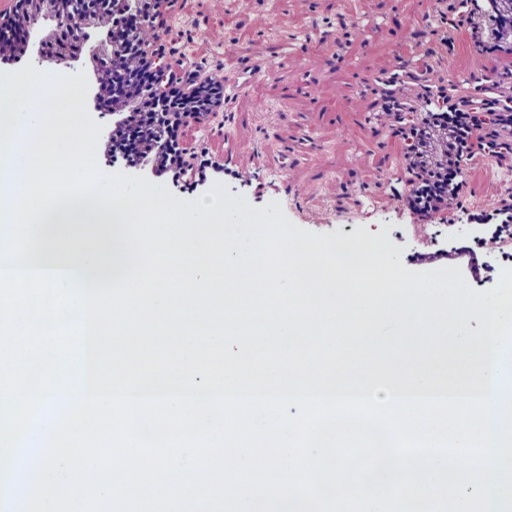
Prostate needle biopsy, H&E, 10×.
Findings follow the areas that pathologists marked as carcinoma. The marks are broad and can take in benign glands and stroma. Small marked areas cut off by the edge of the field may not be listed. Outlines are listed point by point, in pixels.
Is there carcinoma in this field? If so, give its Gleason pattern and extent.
Benign prostatic tissue; no carcinoma.